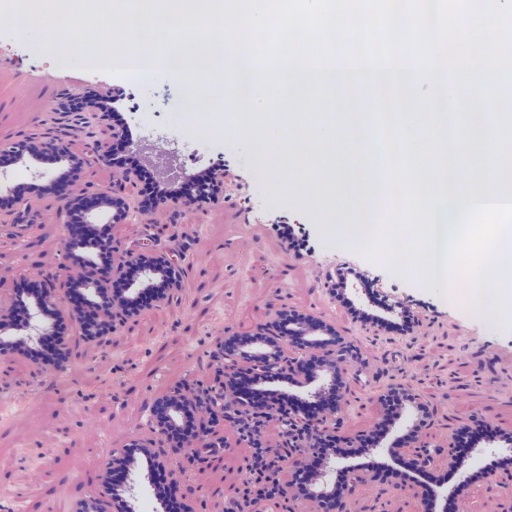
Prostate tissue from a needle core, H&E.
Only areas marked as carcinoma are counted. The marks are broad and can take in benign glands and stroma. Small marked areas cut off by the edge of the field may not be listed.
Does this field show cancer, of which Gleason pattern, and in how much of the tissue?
Benign prostatic tissue; no carcinoma.